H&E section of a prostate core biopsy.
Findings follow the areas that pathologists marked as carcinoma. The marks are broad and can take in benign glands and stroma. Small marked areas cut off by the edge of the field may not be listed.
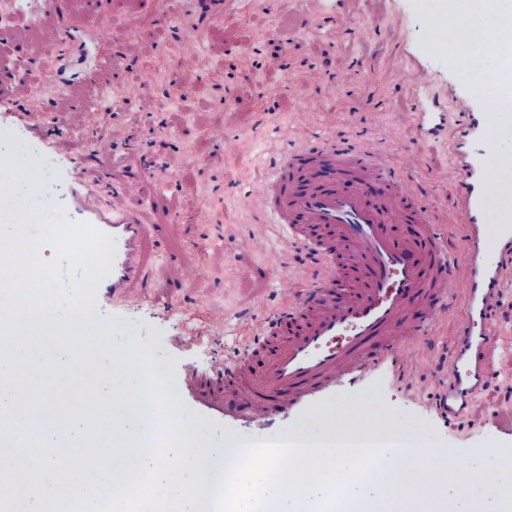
Benign prostatic tissue; no carcinoma.